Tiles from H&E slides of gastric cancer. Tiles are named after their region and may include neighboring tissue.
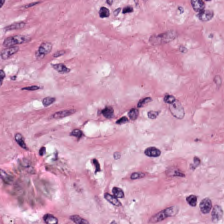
Stroma.
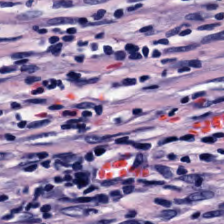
Stroma.